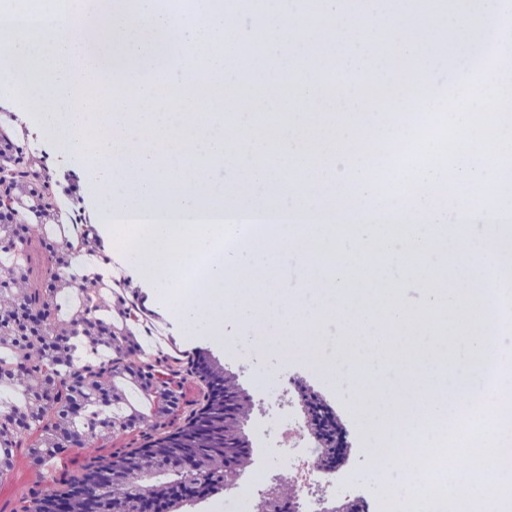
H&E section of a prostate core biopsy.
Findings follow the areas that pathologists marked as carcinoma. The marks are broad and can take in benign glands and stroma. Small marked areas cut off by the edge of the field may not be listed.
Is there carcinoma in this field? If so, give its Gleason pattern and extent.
Yes: adenocarcinoma of the prostate, Gleason pattern 4.
Pattern 4 in about 55% of the tissue.